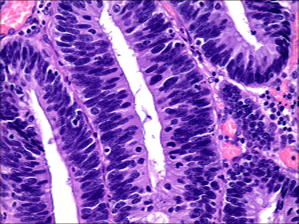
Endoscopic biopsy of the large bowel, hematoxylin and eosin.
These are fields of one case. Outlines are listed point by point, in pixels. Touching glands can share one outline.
Tumor in the picture above:
0,50 0,223 298,223 298,186 257,157 273,138 236,86 223,97 246,149 228,161 209,147 208,90 153,0 58,5 56,43 96,132 31,46
171,0 186,28 196,31 195,45 204,50 214,65 225,65 231,78 245,84 261,83 286,64 290,27 282,18 278,3
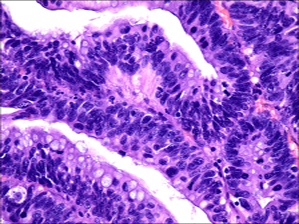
Tumor in the picture above:
0,0 0,223 298,223 285,130 243,119 249,76 210,0
234,0 230,16 240,22 242,36 253,44 255,53 265,57 258,73 261,86 270,100 288,98 294,115 291,121 296,122 298,0
This is adenocarcinoma.